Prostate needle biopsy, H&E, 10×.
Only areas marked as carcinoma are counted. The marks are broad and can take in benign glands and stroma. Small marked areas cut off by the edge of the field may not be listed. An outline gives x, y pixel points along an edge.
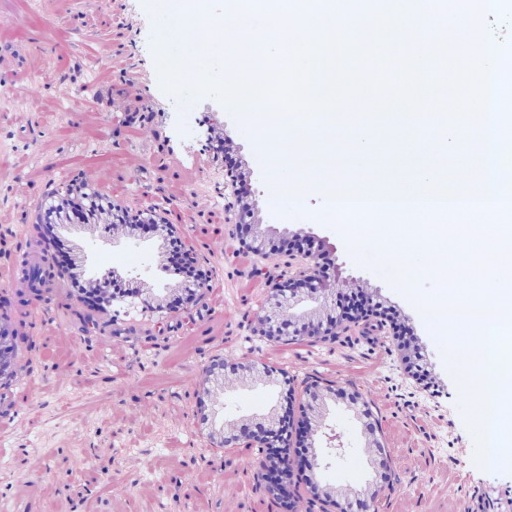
No carcinoma. Benign prostate.